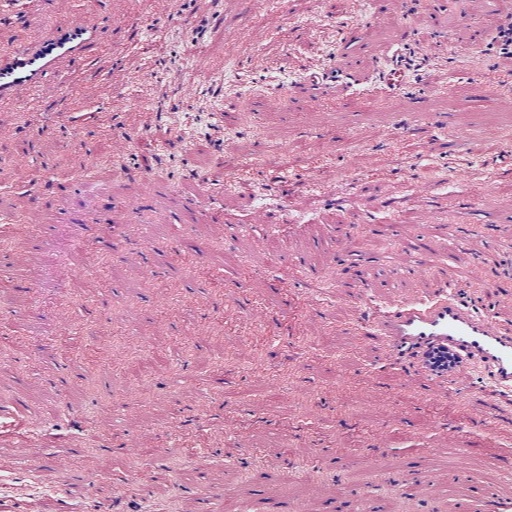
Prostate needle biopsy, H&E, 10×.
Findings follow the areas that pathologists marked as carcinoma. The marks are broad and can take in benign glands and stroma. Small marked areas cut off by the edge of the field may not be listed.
No carcinoma. Benign prostate.